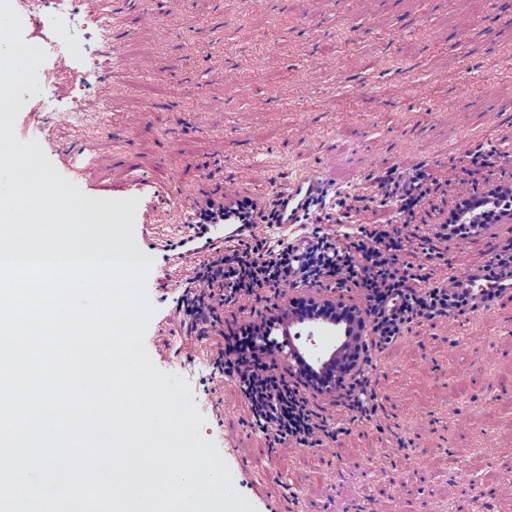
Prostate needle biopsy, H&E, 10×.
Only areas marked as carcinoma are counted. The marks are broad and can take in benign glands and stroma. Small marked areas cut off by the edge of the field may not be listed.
No carcinoma. Benign prostate.